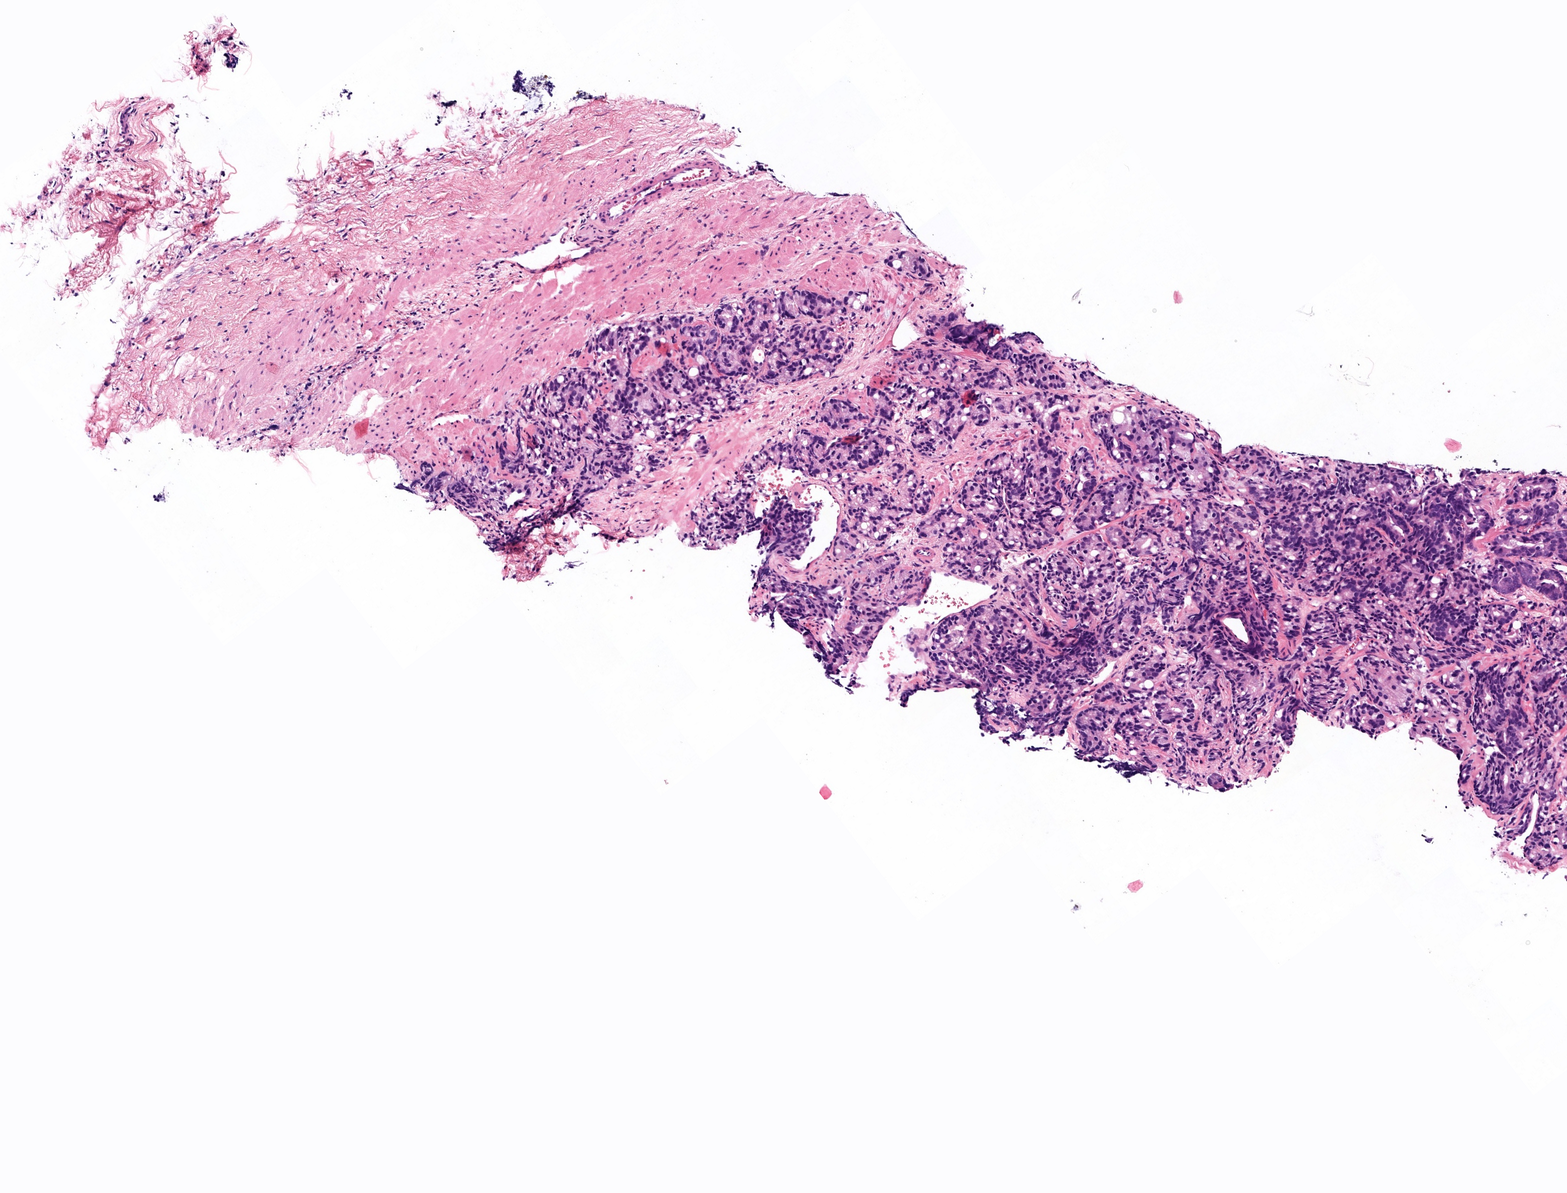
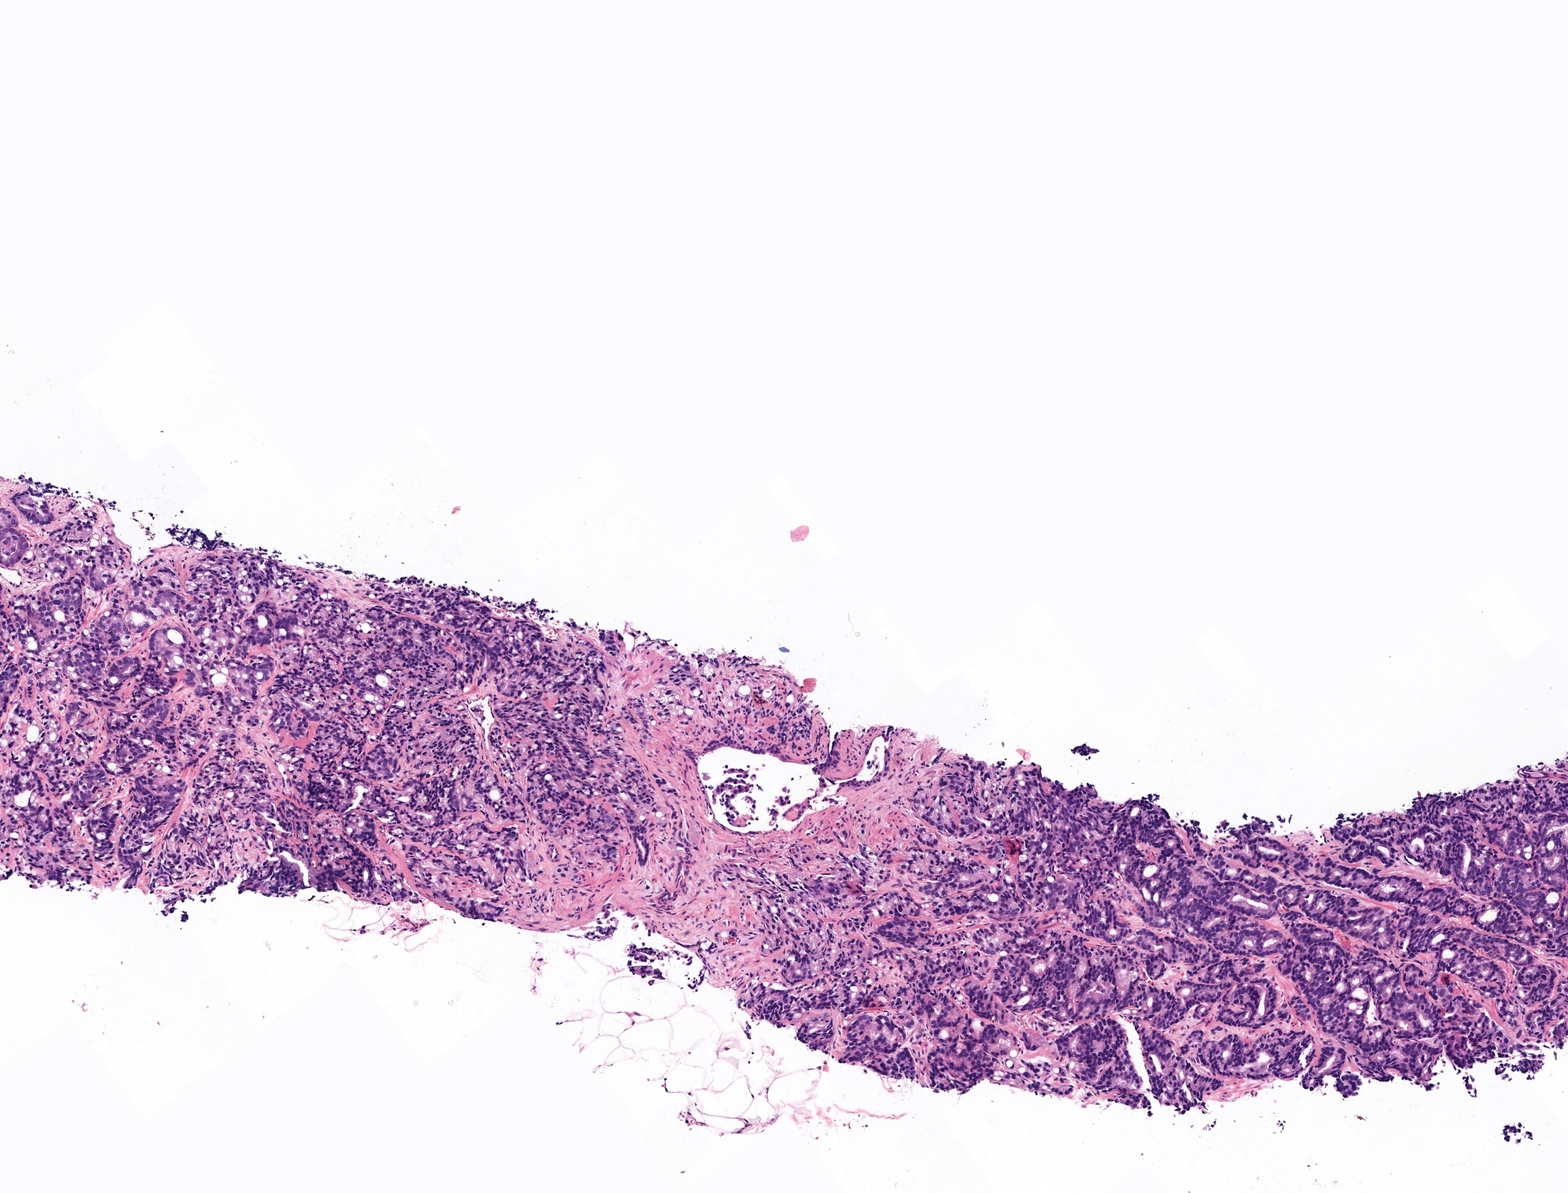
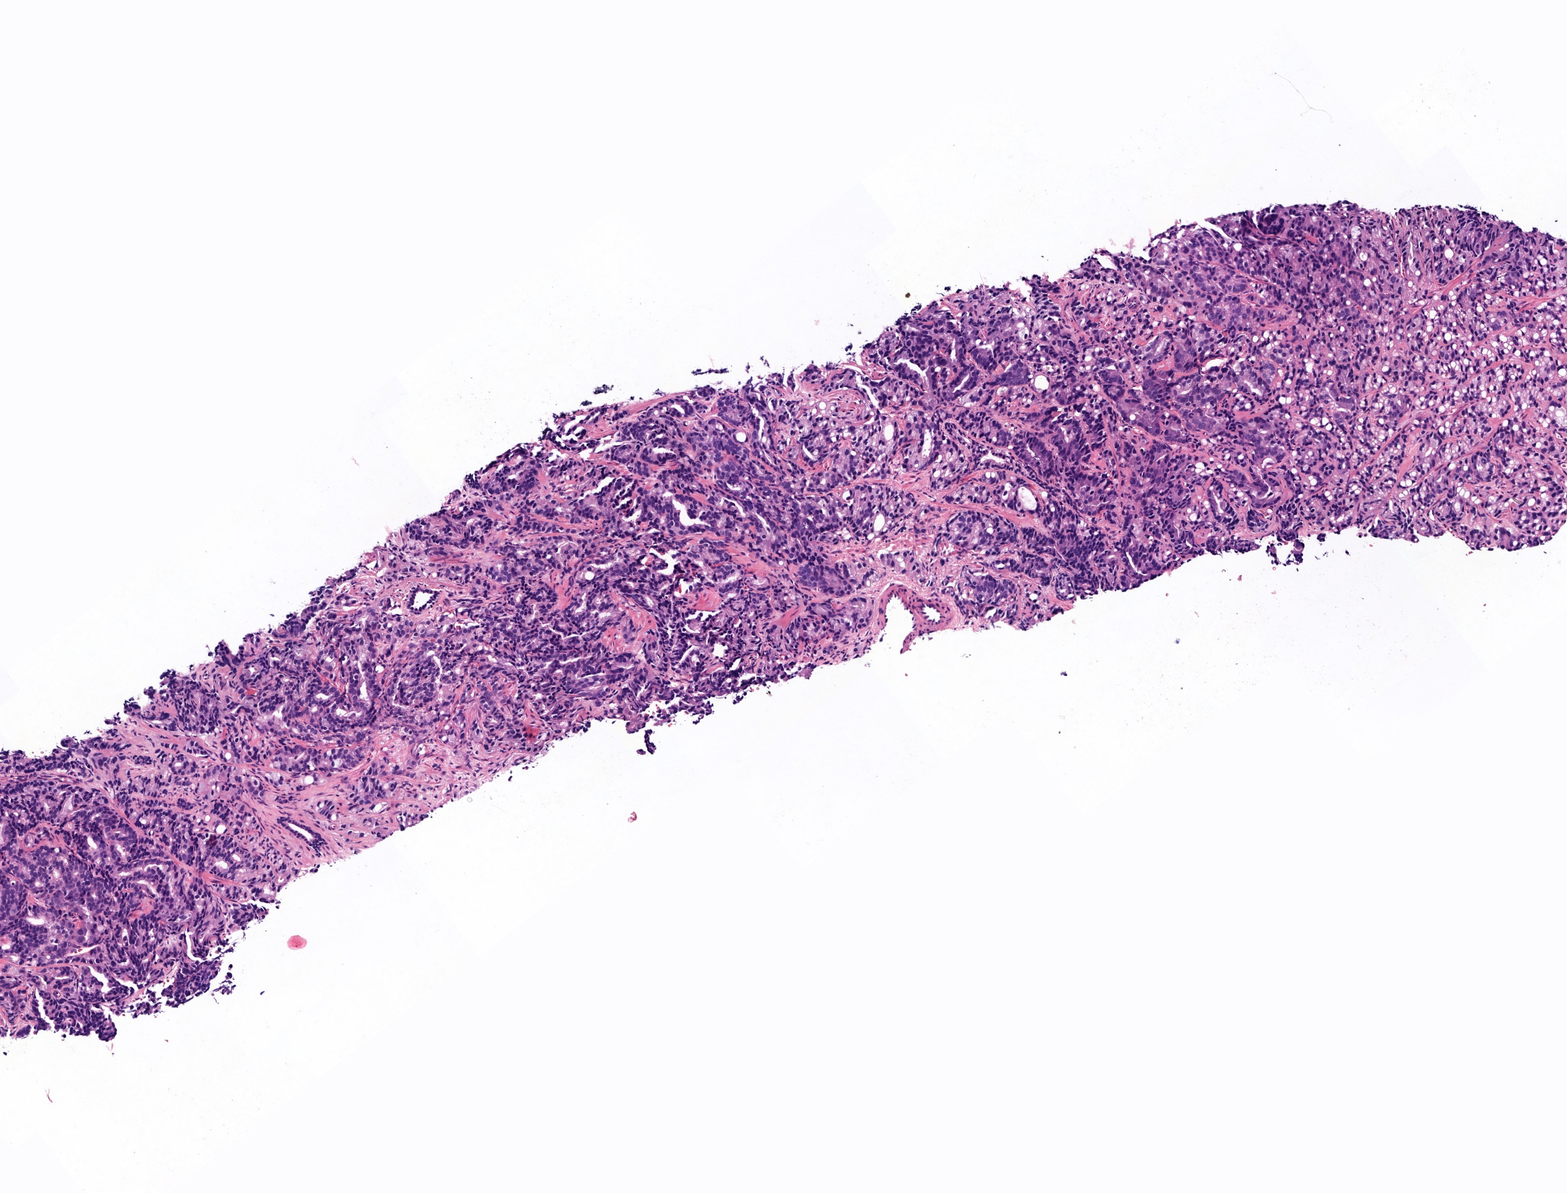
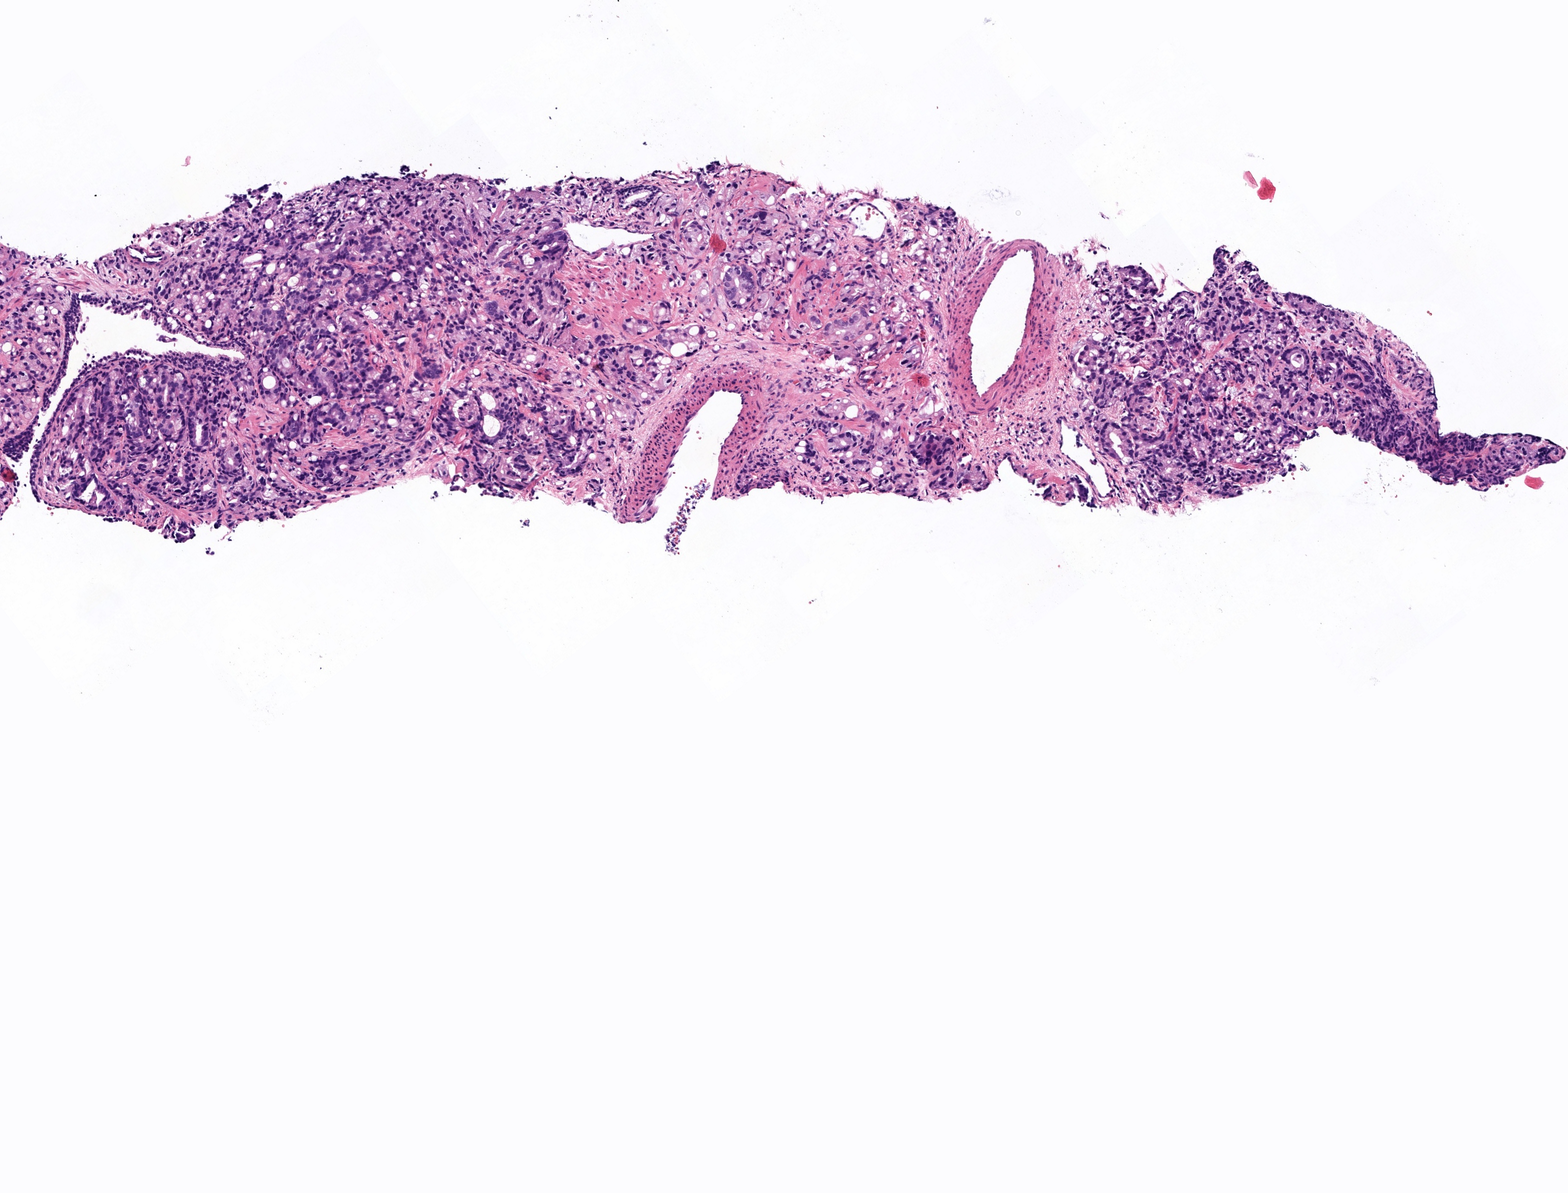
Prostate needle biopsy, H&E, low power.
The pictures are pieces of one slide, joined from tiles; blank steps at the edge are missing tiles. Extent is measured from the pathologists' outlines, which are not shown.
Adenocarcinoma of the prostate, Gleason score 4+5=9, grade group 5.
Carcinoma involves about 20% of the tissue.
Cribriform pattern 4 is present.